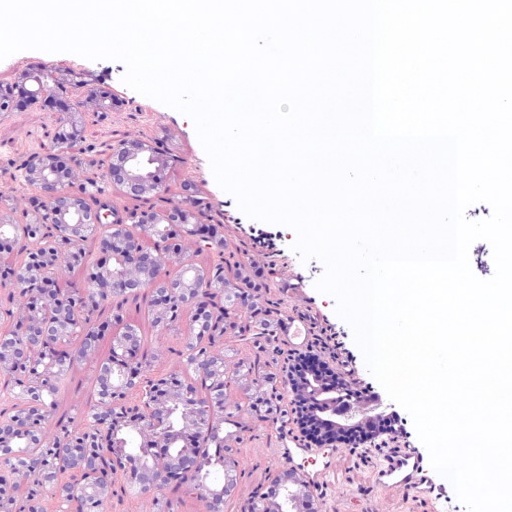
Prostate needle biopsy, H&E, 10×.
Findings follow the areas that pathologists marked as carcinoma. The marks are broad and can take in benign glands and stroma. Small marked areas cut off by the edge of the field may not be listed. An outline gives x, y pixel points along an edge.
Prostatic adenocarcinoma, Gleason pattern 4 in about 75% of the tissue.
Cribriform pattern: absent.
Pattern 4:
0,74 0,463 70,410 131,392 1,471 0,511 320,511 282,447 300,422 273,319 251,318 227,348 135,386 150,365 228,332 248,298 225,265 192,261 189,243 211,224 166,200 185,176 177,147 99,144 99,129 131,105 112,88 76,95 50,64